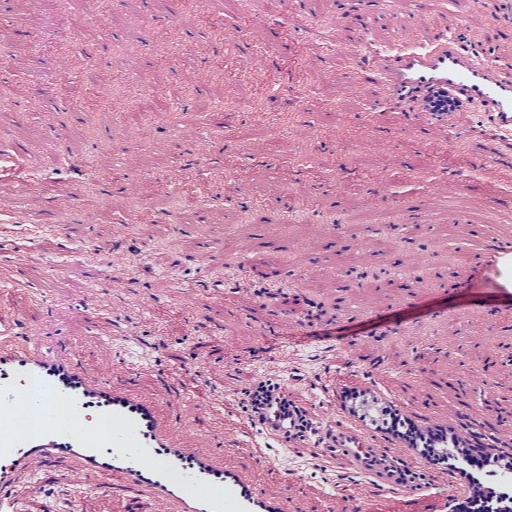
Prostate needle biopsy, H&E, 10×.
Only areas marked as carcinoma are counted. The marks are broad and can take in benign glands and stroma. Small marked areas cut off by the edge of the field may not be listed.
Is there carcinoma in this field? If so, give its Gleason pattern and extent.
Benign prostatic tissue; no carcinoma.